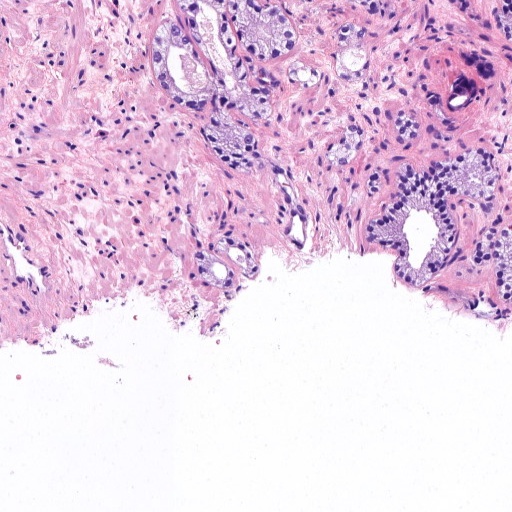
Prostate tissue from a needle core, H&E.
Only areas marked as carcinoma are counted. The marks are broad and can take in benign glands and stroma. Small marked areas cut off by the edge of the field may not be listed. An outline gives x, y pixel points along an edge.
Adenocarcinoma, Gleason pattern 3 in about 10% of the tissue.
Pattern 3:
166,0 171,18 148,25 139,53 159,95 189,116 230,104 250,123 266,123 277,109 276,96 230,27 230,0